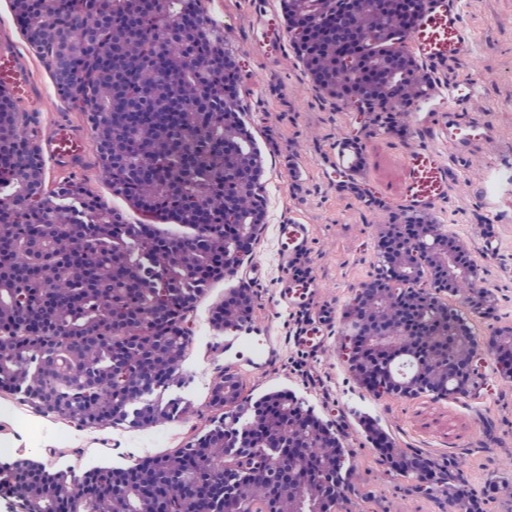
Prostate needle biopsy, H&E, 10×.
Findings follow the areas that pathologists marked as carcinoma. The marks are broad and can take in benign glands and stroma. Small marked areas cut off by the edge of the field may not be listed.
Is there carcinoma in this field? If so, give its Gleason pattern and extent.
Yes: adenocarcinoma, Gleason pattern 4.
Pattern 4 in about 70% of the tissue.
Cribriform glands are present.